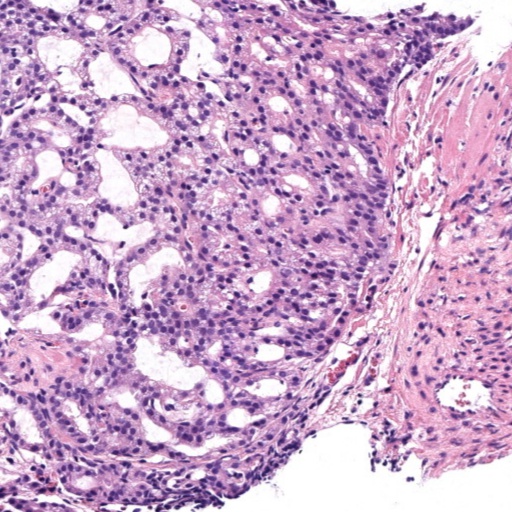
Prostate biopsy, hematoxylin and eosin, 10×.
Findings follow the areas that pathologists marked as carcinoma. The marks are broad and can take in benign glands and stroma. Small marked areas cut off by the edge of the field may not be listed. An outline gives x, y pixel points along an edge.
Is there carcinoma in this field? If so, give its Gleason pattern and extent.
Yes: adenocarcinoma of the prostate, Gleason pattern 4.
Pattern 4 in about 65% of the tissue.
Cribriform glands are present.
Pattern 4:
(8, 0) (0, 345) (76, 448) (190, 457) (259, 429) (393, 237) (377, 78) (295, 0)